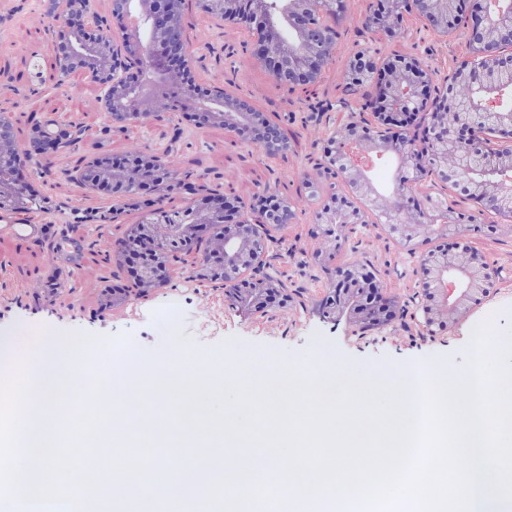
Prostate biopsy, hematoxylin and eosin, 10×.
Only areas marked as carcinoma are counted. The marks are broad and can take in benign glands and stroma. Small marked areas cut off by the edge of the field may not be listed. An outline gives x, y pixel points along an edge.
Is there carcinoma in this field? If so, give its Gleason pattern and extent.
Yes: adenocarcinoma of the prostate, Gleason pattern 3.
Pattern 3 in about 85% of the tissue.
Pattern 3:
0,0 0,74 49,10 100,85 77,123 0,107 0,290 13,251 55,242 35,297 73,301 109,227 128,269 97,324 206,262 241,318 282,308 293,238 350,242 318,321 376,354 429,311 464,332 511,275 511,0